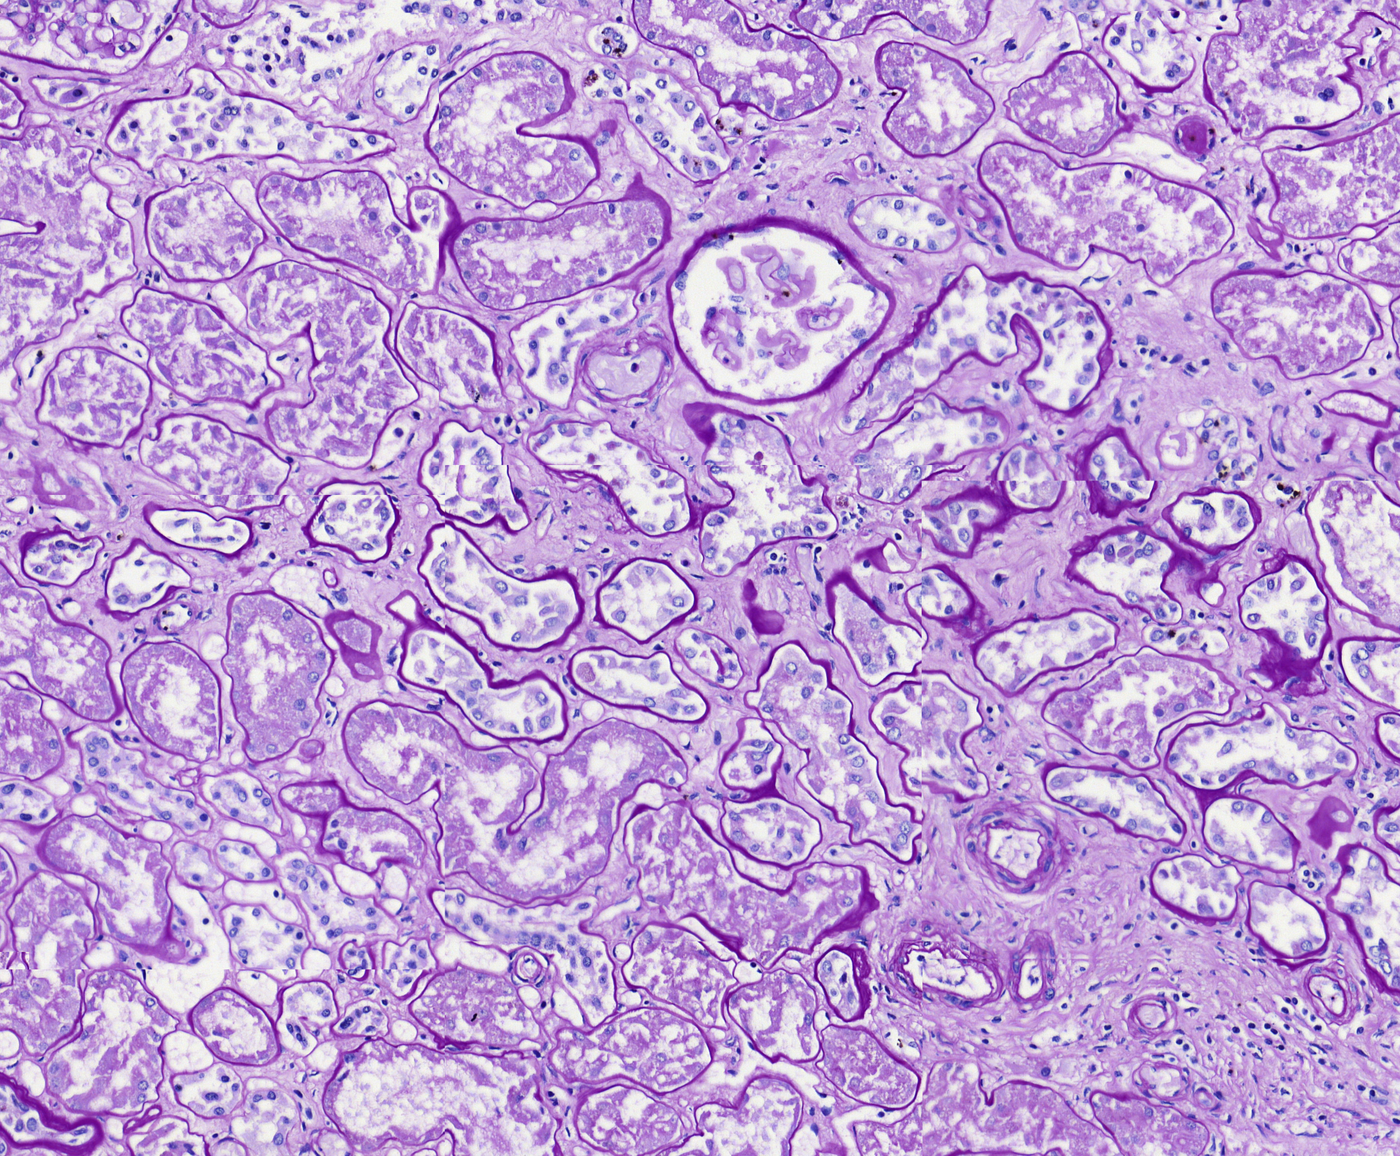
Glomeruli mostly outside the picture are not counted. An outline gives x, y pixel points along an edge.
Section of human kidney.
One normal glomerulus.
Normal:
- 790,216 703,235 668,276 664,328 680,375 727,397 780,405 826,389 895,314 877,264